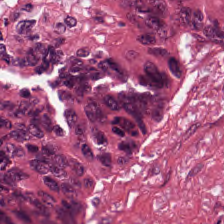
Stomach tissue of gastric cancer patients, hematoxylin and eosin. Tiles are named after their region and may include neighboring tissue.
Tissue class: tumor epithelium.